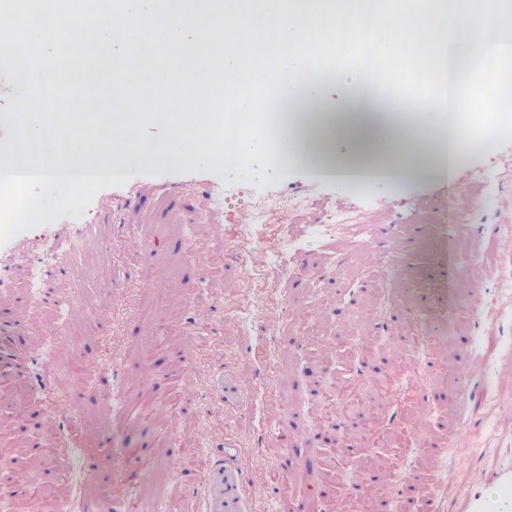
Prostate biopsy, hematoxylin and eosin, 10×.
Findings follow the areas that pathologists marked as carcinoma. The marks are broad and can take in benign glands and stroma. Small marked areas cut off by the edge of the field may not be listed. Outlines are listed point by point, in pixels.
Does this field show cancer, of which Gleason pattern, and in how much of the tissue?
No carcinoma. Benign prostate.